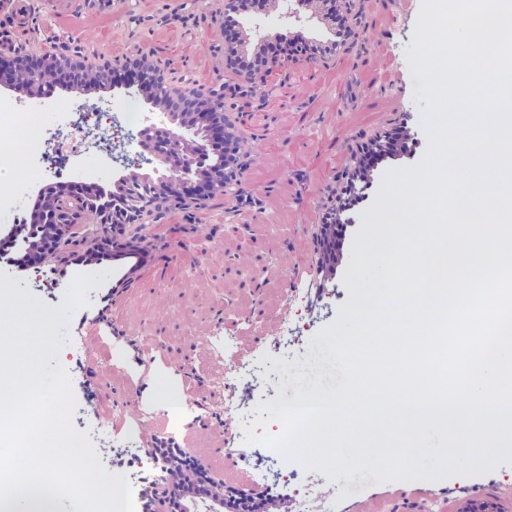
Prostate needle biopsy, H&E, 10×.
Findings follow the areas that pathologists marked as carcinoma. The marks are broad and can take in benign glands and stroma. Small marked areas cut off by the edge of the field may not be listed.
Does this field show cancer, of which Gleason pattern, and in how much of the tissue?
No carcinoma. Benign prostate.